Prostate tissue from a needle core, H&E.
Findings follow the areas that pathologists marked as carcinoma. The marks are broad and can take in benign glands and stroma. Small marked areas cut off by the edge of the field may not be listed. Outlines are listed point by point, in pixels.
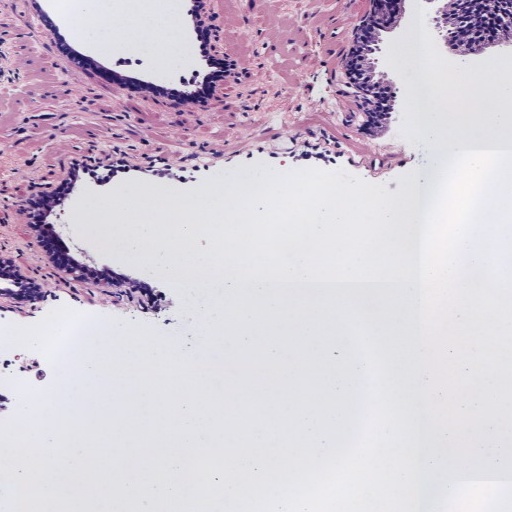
Benign prostatic tissue; no carcinoma.